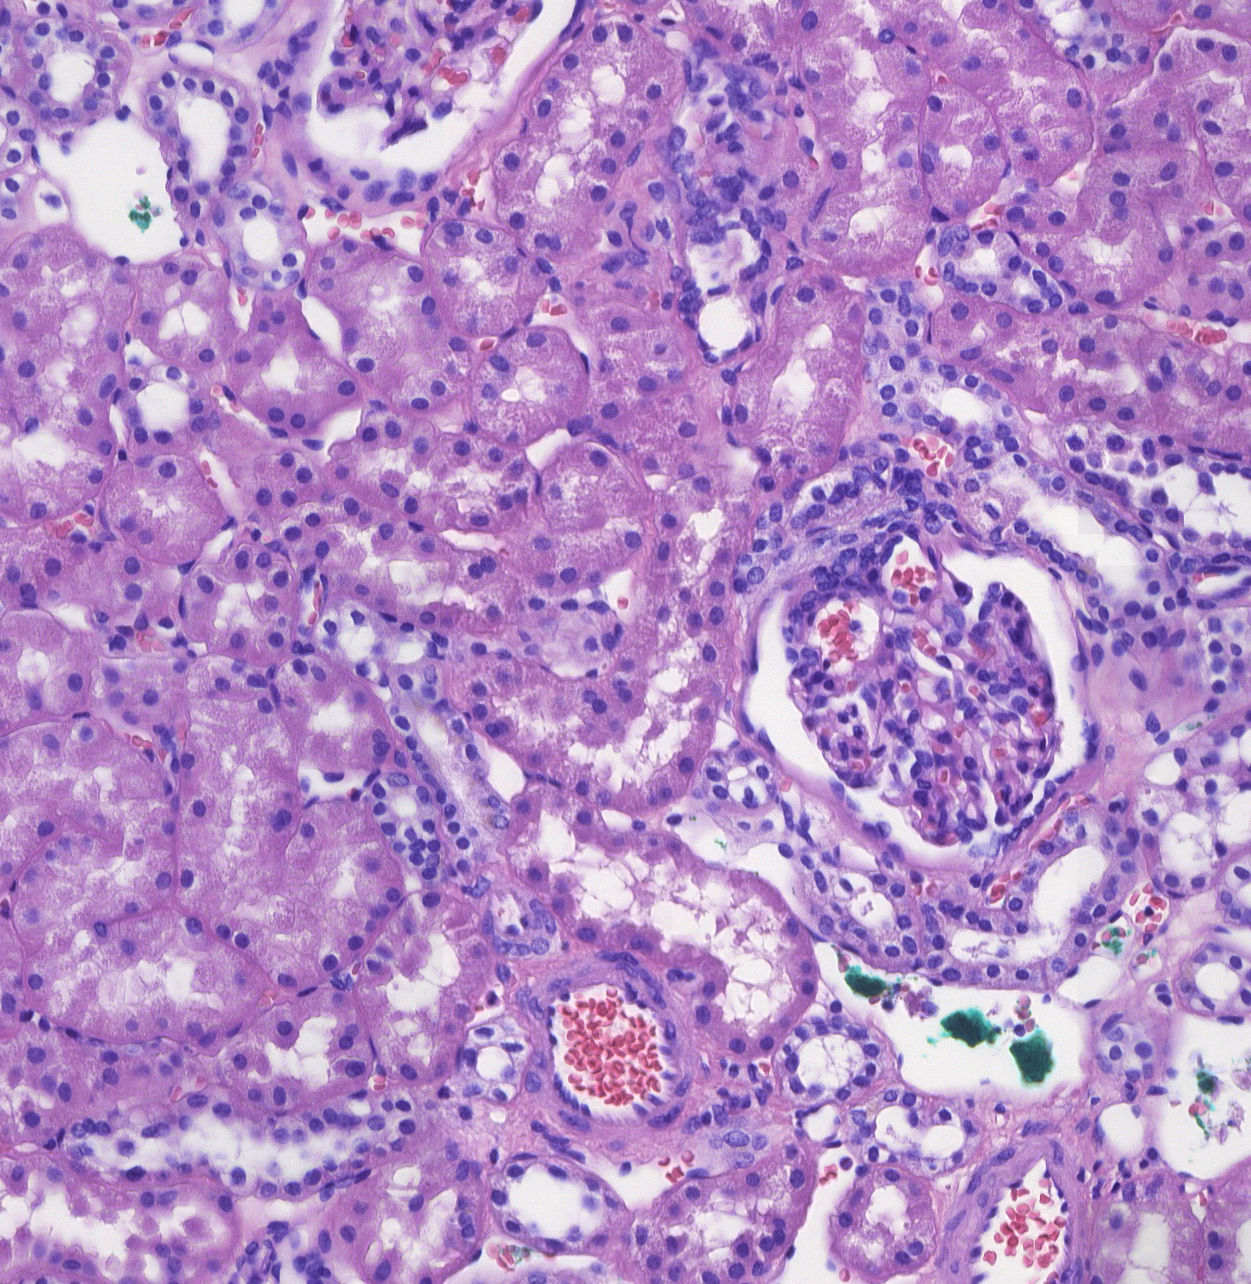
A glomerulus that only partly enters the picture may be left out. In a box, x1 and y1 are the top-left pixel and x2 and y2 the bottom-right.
Renal histology, H&E.
2 glomeruli, none sclerosed.
Normal:
- x1=279 y1=0 x2=593 y2=198 (cut by the edge)
- x1=725 y1=508 x2=1110 y2=887